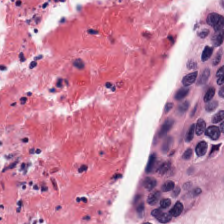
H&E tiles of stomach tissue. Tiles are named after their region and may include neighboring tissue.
Tissue class: debris.